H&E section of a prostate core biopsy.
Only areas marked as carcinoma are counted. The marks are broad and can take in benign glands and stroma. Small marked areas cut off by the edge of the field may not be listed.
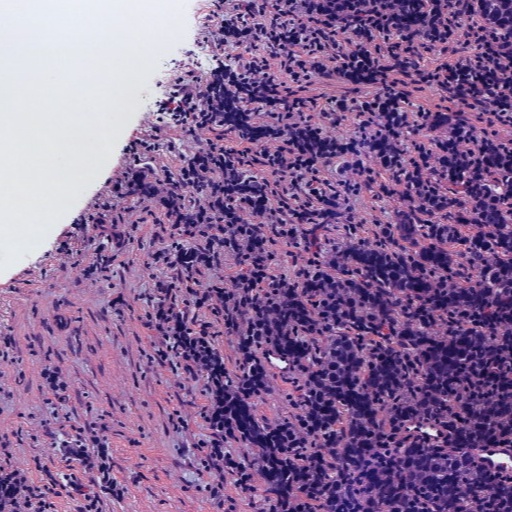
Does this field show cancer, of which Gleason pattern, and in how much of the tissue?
Yes: adenocarcinoma of the prostate, Gleason pattern 5.
Pattern 5 in nearly all of the tissue.